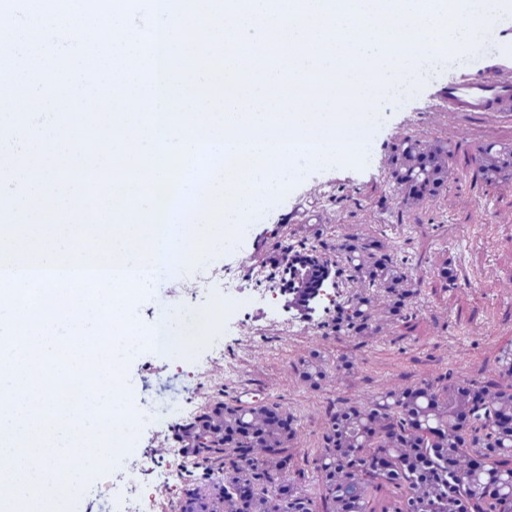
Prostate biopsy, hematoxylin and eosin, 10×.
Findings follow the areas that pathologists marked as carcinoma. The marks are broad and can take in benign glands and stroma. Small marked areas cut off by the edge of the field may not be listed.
Prostatic adenocarcinoma, Gleason pattern 4 in nearly all of the tissue.
Cribriform pattern: absent.